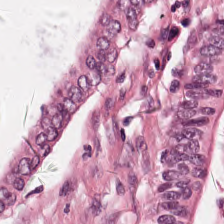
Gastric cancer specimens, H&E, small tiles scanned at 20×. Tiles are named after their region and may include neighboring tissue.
Region of tumor epithelium.
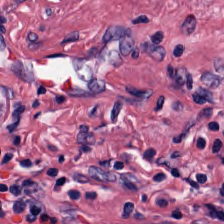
Region of stroma.
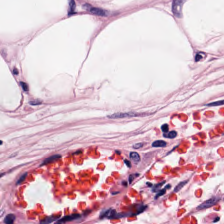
Region of adipose tissue.
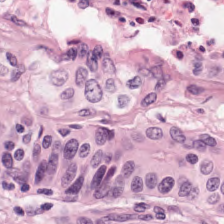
Region of tumor epithelium.